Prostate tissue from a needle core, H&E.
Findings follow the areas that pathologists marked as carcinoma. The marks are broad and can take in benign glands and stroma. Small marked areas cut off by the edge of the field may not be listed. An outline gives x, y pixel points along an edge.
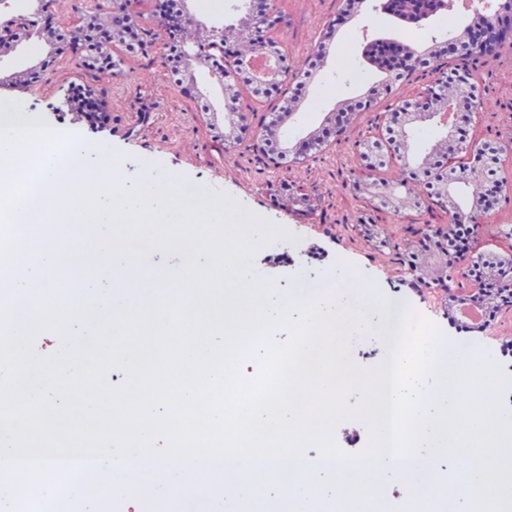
Prostatic adenocarcinoma, Gleason pattern 3 in about 75% and pattern 4 in under 5% of the tissue.
Pattern 3:
(86, 0) (65, 34) (87, 74) (124, 78) (119, 50) (139, 65) (163, 54) (167, 88) (212, 150) (230, 150) (255, 122) (247, 143) (272, 207) (293, 225) (319, 214) (303, 164) (380, 107) (378, 126) (354, 141) (350, 187) (363, 200) (344, 233) (368, 258) (393, 262) (407, 248) (412, 279) (447, 293) (457, 333) (492, 332) (511, 305) (511, 0) (333, 0) (292, 53) (271, 0) (228, 0) (233, 20) (222, 23) (191, 0) (153, 0) (148, 11)
Pattern 4:
(0, 0) (0, 64) (24, 43) (42, 44) (42, 55) (36, 61) (0, 72) (0, 84) (31, 82) (57, 67) (56, 47) (61, 46) (66, 32) (66, 0) (33, 0) (30, 11) (13, 11) (12, 0)